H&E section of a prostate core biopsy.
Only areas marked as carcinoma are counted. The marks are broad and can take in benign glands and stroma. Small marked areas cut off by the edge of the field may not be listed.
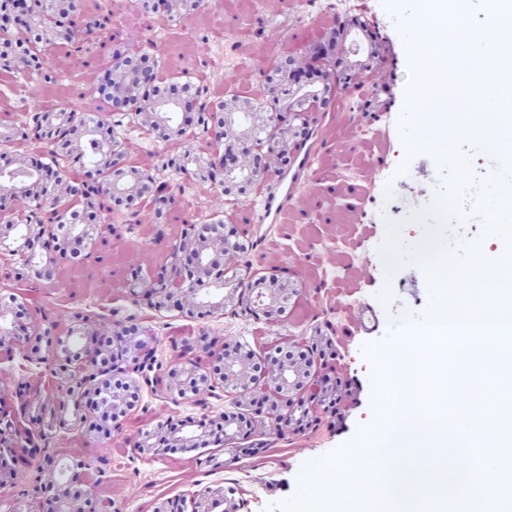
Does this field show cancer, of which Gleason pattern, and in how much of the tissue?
Yes: prostatic adenocarcinoma, Gleason pattern 4.
Pattern 4 in about 5% of the tissue.